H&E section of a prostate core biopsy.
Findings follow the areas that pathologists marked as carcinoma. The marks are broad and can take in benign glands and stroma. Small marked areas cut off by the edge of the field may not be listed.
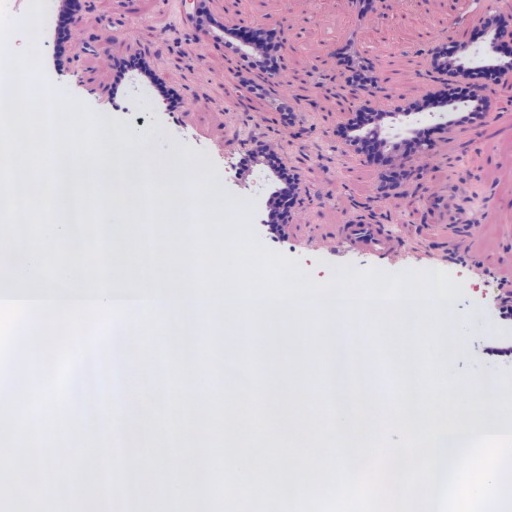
Benign prostatic tissue; no carcinoma.